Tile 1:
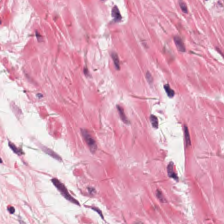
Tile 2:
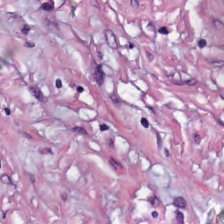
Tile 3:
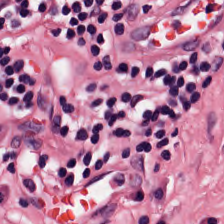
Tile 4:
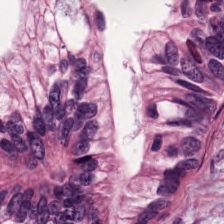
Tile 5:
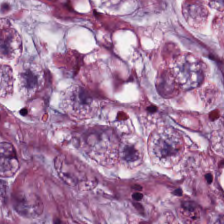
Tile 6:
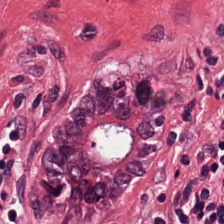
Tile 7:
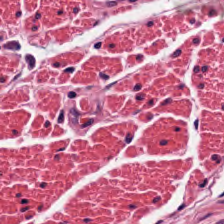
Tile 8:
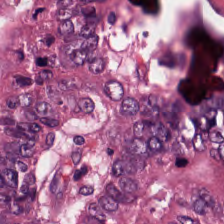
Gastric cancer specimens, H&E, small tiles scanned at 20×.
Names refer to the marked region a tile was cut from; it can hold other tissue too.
Tile 1: muscle.
Tile 2: stroma.
Tile 3: lymphocyte aggregate.
Tile 4: tumor epithelium.
Tile 5: tumor epithelium.
Tile 6: tumor epithelium.
Tile 7: muscle.
Tile 8: tumor epithelium.